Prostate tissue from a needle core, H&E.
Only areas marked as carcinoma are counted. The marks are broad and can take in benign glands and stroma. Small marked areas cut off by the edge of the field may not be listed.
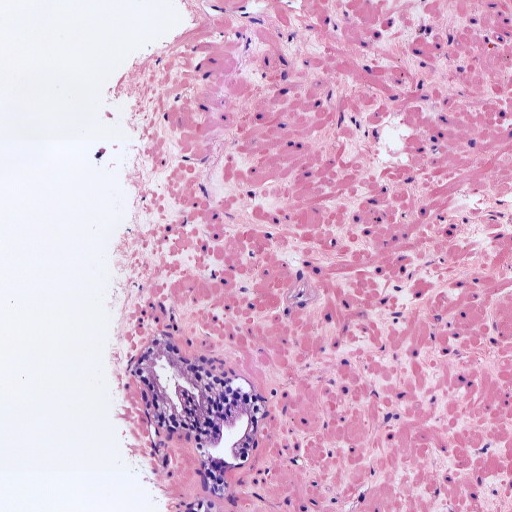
Benign prostatic tissue; no carcinoma.